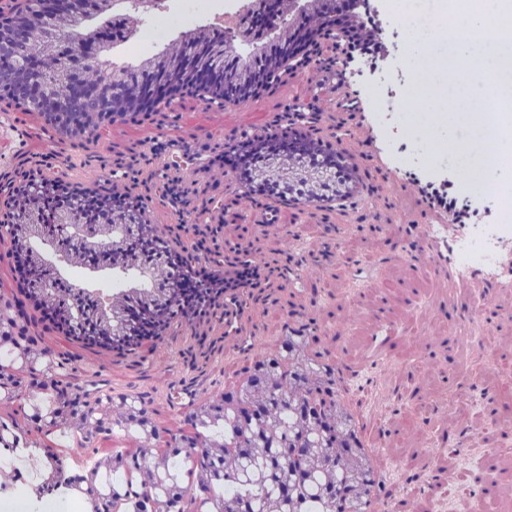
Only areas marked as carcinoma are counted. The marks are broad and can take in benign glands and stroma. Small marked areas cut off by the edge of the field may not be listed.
Prostate biopsy, hematoxylin and eosin, 10×.
Diagnosis: adenocarcinoma
Gleason pattern 4: about 20% of the tissue
No cribriform glands.